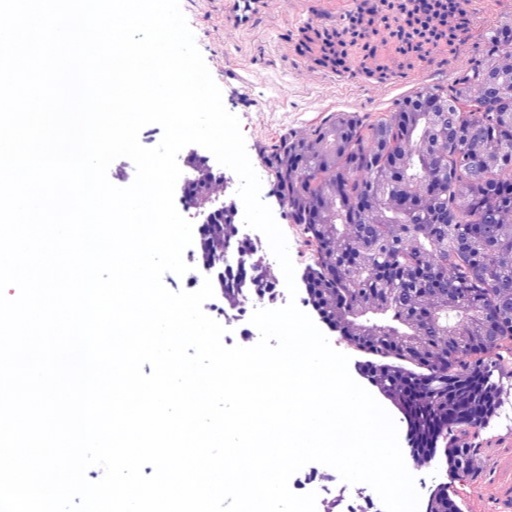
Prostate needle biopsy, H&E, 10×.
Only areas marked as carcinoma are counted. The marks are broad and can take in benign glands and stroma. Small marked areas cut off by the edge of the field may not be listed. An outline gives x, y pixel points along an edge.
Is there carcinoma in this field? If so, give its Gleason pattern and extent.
Yes: prostatic adenocarcinoma, Gleason pattern 4.
Pattern 4 in about 45% of the tissue.
Pattern 4:
460,71 377,120 334,113 274,149 280,212 315,245 302,281 317,320 395,365 453,369 511,345 511,105 456,104